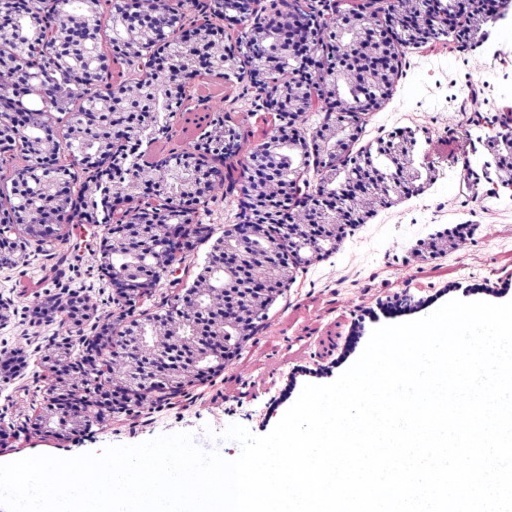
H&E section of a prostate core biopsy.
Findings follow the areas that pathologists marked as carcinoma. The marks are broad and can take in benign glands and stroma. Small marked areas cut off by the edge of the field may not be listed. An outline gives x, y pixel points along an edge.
Prostatic adenocarcinoma, Gleason pattern 4 in about 80% of the tissue.
Pattern 4:
0,458 178,422 429,185 408,129 346,162 411,69 487,50 511,0 0,0